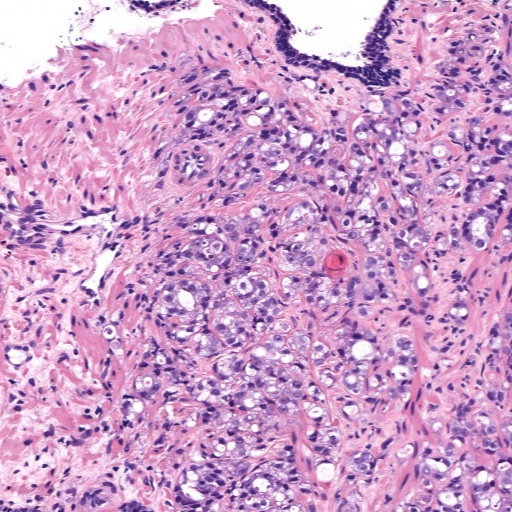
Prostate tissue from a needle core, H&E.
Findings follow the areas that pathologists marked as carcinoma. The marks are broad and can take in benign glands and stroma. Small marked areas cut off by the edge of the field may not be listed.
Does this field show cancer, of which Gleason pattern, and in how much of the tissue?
Yes: prostatic adenocarcinoma, Gleason pattern 4.
Pattern 4 in about 60% of the tissue.